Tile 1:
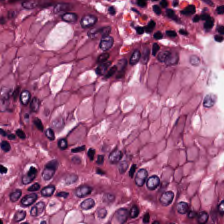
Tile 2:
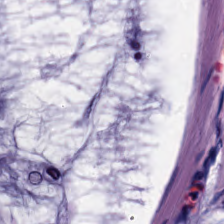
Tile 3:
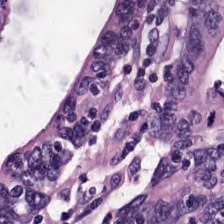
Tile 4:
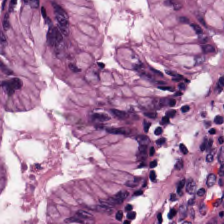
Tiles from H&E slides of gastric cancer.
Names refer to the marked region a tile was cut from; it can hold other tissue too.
Tile 1: normal mucosa.
Tile 2: mucus.
Tile 3: tumor epithelium.
Tile 4: normal mucosa.